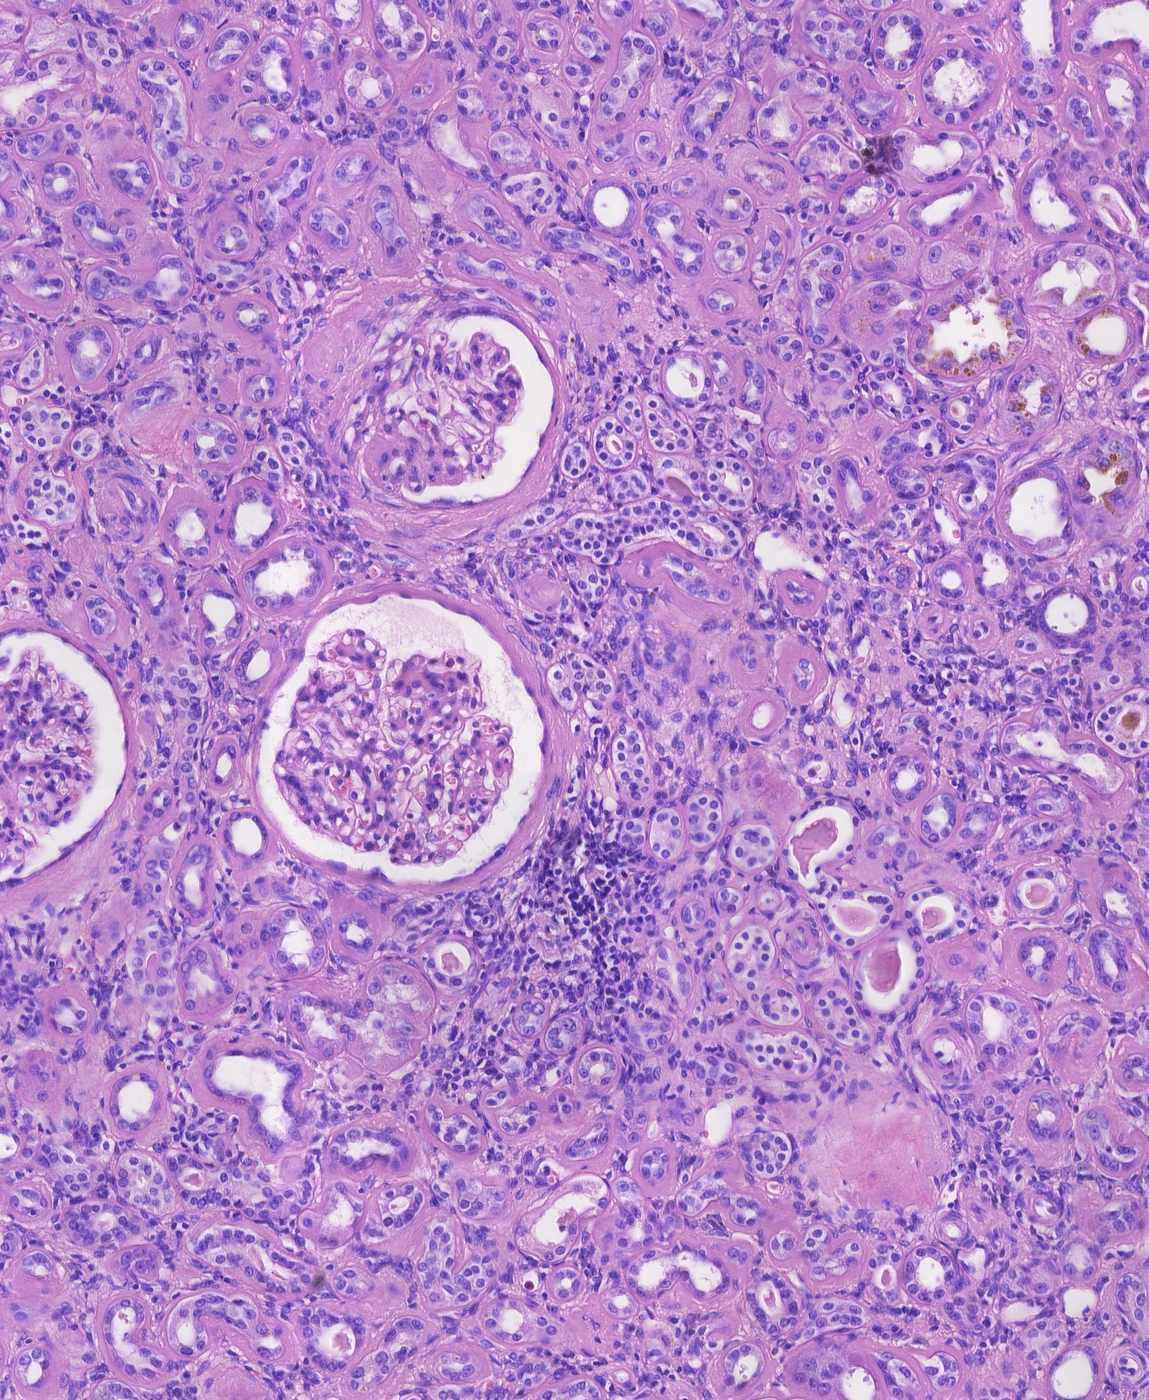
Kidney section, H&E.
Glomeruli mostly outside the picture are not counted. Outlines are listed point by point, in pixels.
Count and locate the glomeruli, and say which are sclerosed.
3 glomeruli, none sclerotic.
Non-sclerosed:
- 36,618 0,625 0,895 64,878 121,817 135,773 122,684 90,642 (cut by the edge)
- 322,607 264,705 254,760 257,799 293,851 403,890 461,887 508,859 565,764 558,707 500,615 404,583
- 366,279 324,306 300,352 308,409 369,524 412,546 444,547 498,527 540,494 566,433 569,378 549,334 478,285